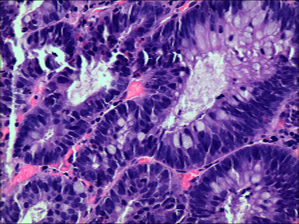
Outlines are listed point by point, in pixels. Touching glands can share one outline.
Colorectal biopsy, H&E, 400×.
Epithelium:
(158, 0) (126, 0) (110, 16) (97, 18) (81, 55) (66, 20) (69, 11) (85, 11) (88, 0) (43, 0) (22, 18) (25, 58) (16, 69) (9, 39) (18, 6) (16, 0) (0, 0) (0, 113) (9, 115) (44, 84) (19, 125) (14, 156) (30, 164) (51, 164) (89, 129) (105, 103) (126, 88) (129, 69) (123, 53) (132, 50) (161, 12)
(86, 187) (65, 175) (29, 182) (20, 193) (0, 201) (0, 223) (77, 223) (86, 214)
(298, 0) (202, 0) (169, 20) (138, 53) (137, 69) (155, 70) (150, 93) (96, 128) (74, 170) (104, 186) (118, 165) (145, 155) (200, 167) (260, 140) (292, 91) (281, 116) (298, 126)
(298, 154) (270, 144) (238, 150) (187, 194) (158, 163) (133, 165) (90, 223) (298, 223)
Impression: high-grade intraepithelial neoplasia.